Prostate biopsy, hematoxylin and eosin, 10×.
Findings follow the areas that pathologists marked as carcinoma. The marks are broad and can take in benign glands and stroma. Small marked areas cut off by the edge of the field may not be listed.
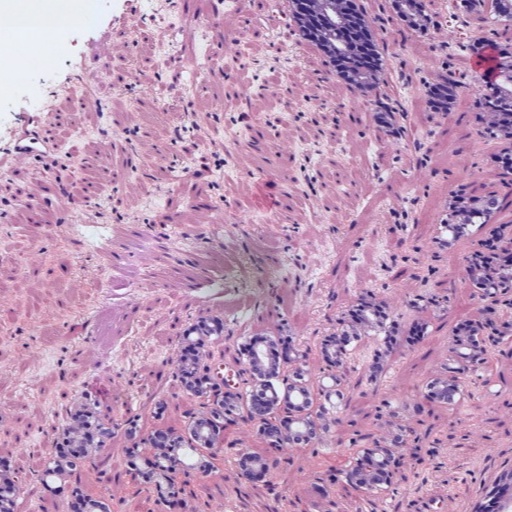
Adenocarcinoma, Gleason pattern 4 in about 15% and pattern 3 in about 10% of the tissue.